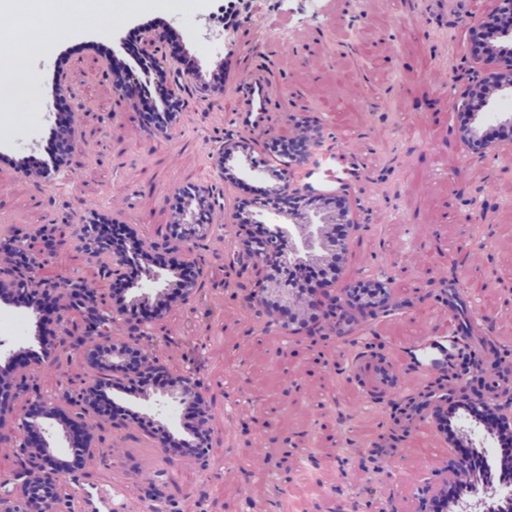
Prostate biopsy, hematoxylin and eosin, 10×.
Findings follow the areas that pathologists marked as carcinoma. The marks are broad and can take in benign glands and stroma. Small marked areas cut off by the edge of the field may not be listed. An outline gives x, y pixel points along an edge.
Benign prostatic tissue; no carcinoma.